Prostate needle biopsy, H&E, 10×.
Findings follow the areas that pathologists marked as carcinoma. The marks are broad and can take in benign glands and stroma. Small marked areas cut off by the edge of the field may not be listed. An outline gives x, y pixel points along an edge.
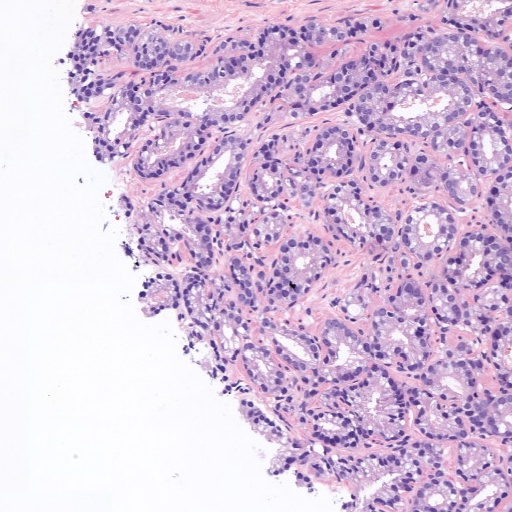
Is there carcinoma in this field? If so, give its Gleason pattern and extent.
Yes: adenocarcinoma, Gleason pattern 3.
Pattern 3 in nearly all of the tissue.
Pattern 3:
82,5 71,77 149,249 144,318 172,313 338,511 511,511 511,0